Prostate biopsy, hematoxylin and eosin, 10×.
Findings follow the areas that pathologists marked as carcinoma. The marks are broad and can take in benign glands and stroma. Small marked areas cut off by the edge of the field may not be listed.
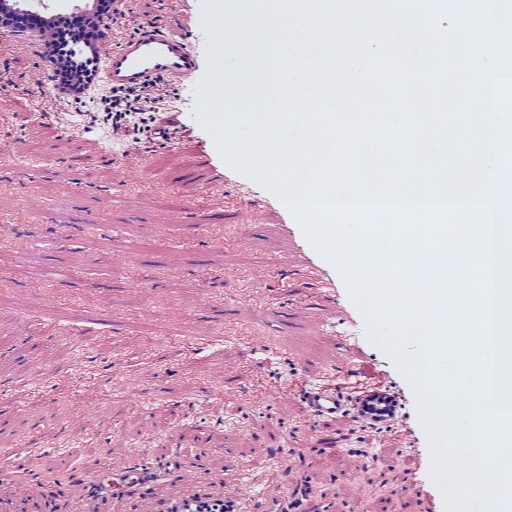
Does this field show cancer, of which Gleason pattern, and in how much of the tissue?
No carcinoma. Benign prostate.